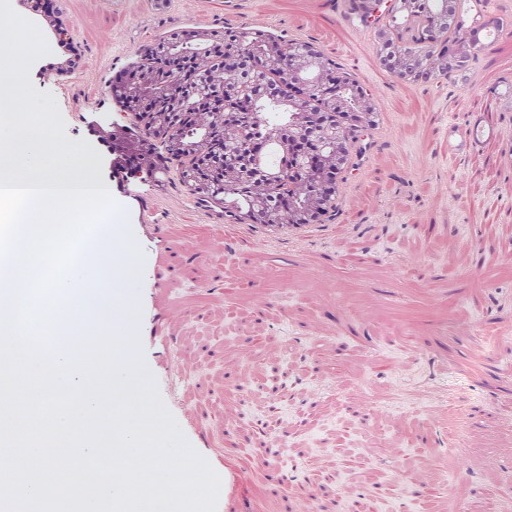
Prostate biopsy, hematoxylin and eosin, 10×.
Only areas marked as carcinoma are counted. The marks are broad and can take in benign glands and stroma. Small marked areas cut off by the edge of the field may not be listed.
Diagnosis: adenocarcinoma of the prostate
Gleason pattern 4: about 30% of the tissue
Cribriform glands are present.